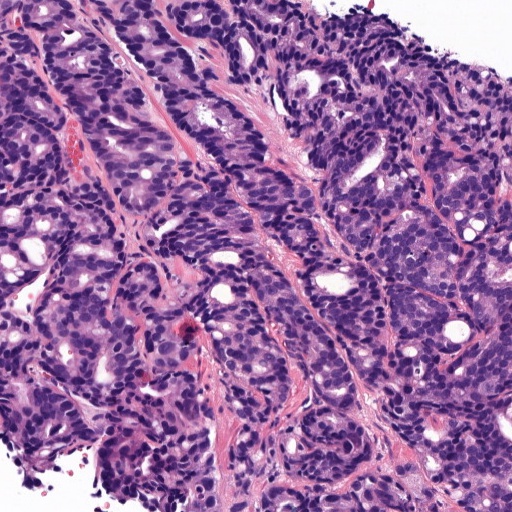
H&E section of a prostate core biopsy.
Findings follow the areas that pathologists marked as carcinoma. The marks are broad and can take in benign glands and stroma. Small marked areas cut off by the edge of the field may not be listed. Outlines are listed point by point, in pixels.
Prostatic adenocarcinoma, Gleason pattern 4 in about 55% of the tissue.
Cribriform glands are present.
Pattern 4:
7,114 0,118 0,368 26,373 52,365 91,404 85,405 117,409 151,365 134,318 111,312 126,240 105,211 118,212 97,175 67,180 45,127
0,0 0,19 18,5 22,26 41,34 54,92 72,111 132,216 147,217 142,231 150,247 208,276 189,302 215,359 247,388 229,385 218,394 238,419 225,451 238,495 247,503 257,484 266,438 293,394 294,368 319,404 290,426 282,444 286,470 336,490 348,485 376,456 351,413 358,401 354,368 308,296 261,245 256,220 232,201 232,183 210,162 176,154 178,139 148,103 142,78 79,20 69,0
283,49 271,95 289,144 307,152 327,235 382,281 401,382 382,389 373,415 405,450 447,472 436,494 447,506 511,511 511,199 497,199 502,163 476,151 448,158 429,143 417,166 406,143 418,100 406,85 363,92 336,61